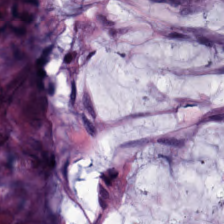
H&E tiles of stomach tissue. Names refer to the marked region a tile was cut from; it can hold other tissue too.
Region of mucus.
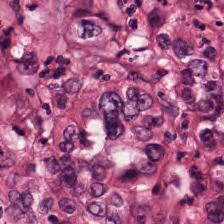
Region of tumor epithelium.